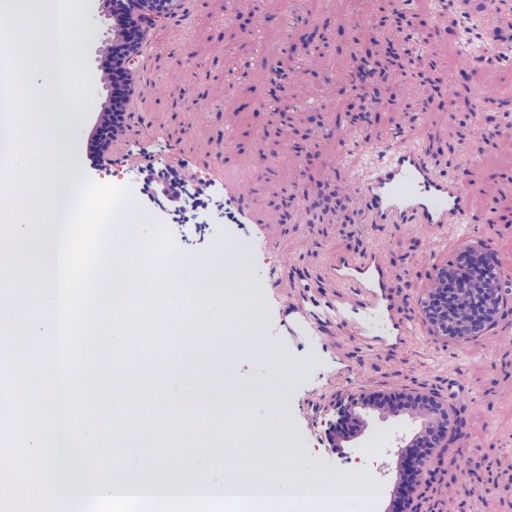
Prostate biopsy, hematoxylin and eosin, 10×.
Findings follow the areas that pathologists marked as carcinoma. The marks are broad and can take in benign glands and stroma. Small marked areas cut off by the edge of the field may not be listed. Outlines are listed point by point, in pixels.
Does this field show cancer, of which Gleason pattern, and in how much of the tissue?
Benign prostatic tissue; no carcinoma.